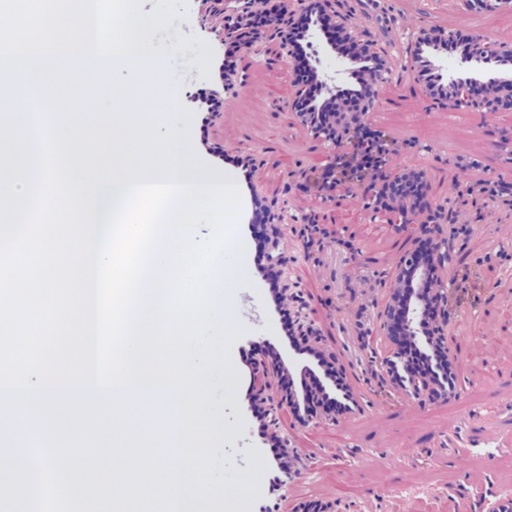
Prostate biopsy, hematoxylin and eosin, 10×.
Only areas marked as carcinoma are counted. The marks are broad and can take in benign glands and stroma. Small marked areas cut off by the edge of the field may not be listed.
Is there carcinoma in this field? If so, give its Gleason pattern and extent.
No carcinoma. Benign prostate.